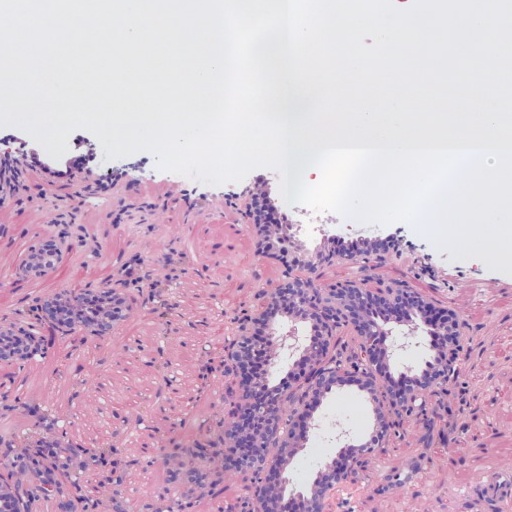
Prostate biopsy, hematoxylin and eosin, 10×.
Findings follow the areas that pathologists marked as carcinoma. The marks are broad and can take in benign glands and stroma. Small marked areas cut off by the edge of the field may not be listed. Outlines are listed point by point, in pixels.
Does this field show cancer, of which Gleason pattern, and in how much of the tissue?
Benign prostatic tissue; no carcinoma.